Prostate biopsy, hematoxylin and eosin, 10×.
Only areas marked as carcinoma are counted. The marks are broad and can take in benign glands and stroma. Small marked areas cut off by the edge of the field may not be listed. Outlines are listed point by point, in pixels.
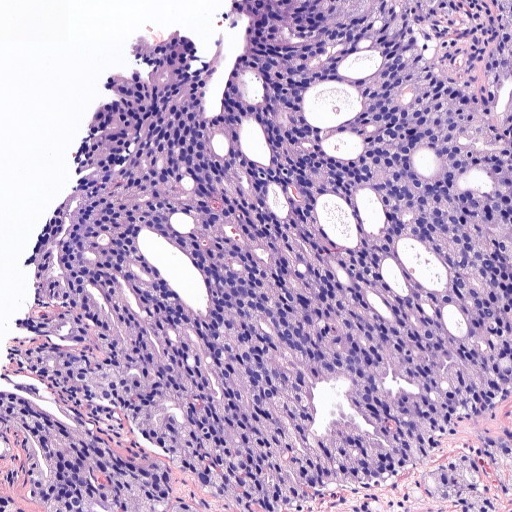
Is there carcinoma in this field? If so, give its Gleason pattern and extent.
Yes: adenocarcinoma, Gleason pattern 4.
Pattern 4 in about 80% of the tissue.
There is a cribriform component.
Pattern 4:
0,404 0,426 28,447 36,470 28,489 0,489 0,511 193,511 169,491 194,503 160,475 60,431 40,415
402,0 265,0 235,83 160,98 38,278 97,344 88,407 239,511 337,505 511,398 511,155